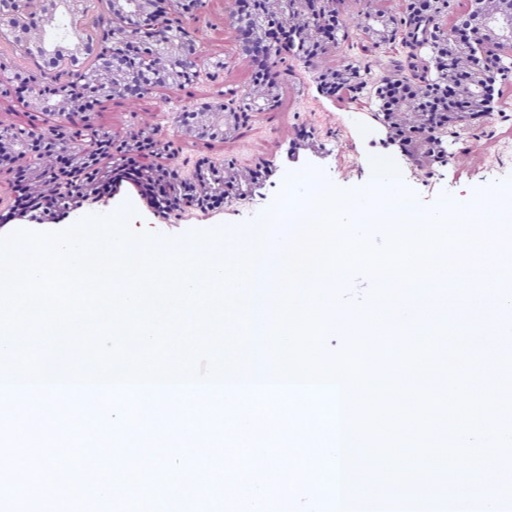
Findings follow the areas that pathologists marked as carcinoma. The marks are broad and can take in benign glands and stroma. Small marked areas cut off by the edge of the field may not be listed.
Prostate tissue from a needle core, H&E.
Adenocarcinoma, Gleason pattern 4 in nearly all of the tissue.
Cribriform pattern: absent.